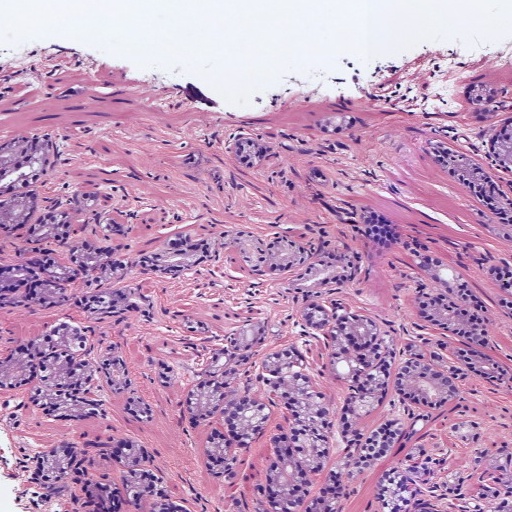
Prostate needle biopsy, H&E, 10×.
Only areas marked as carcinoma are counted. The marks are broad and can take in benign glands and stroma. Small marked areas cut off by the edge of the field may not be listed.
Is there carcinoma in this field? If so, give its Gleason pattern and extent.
Yes: adenocarcinoma of the prostate, Gleason pattern 3.
Pattern 3 in about 60% of the tissue.